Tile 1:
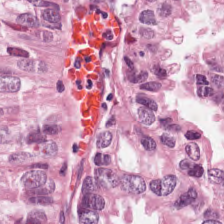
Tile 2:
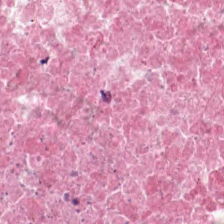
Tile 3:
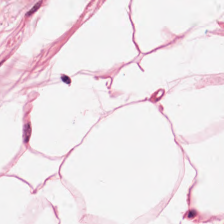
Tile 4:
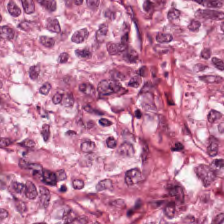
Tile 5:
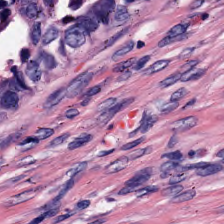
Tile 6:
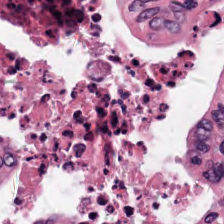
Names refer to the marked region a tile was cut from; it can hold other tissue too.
H&E tiles of stomach tissue.
Tile 1: tumor epithelium.
Tile 2: debris.
Tile 3: adipose tissue.
Tile 4: tumor epithelium.
Tile 5: stroma.
Tile 6: debris.